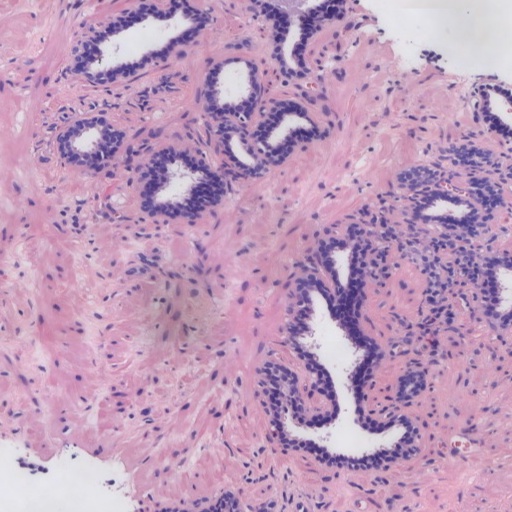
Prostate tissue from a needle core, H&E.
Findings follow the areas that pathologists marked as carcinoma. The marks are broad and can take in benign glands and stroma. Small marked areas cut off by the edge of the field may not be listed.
No carcinoma. Benign prostate.